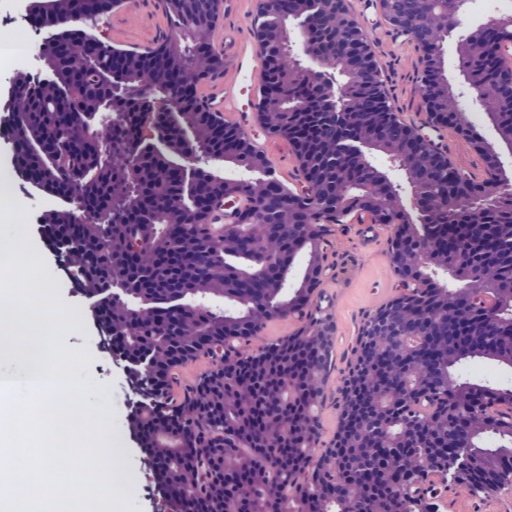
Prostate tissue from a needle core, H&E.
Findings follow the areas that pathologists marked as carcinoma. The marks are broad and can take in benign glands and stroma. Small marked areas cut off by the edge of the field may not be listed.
Adenocarcinoma of the prostate, Gleason pattern 4 in about 90% of the tissue.
There is a cribriform component.